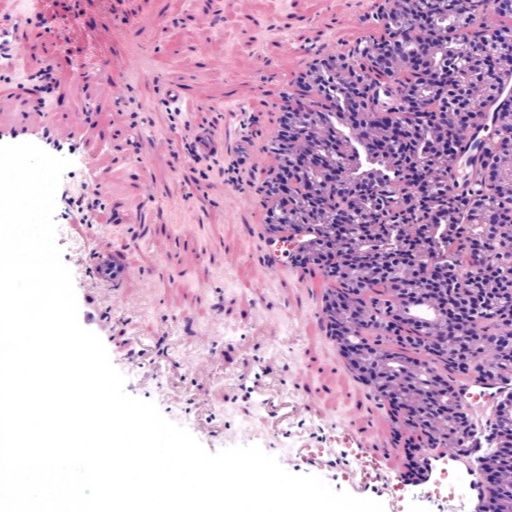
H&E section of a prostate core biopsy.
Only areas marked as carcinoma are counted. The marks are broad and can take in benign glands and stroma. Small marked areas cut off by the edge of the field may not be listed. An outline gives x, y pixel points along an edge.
Prostatic adenocarcinoma, Gleason pattern 4 in about 45% of the tissue.
No cribriform glands.
Pattern 4:
383,0 274,92 251,224 341,371 511,511 511,0